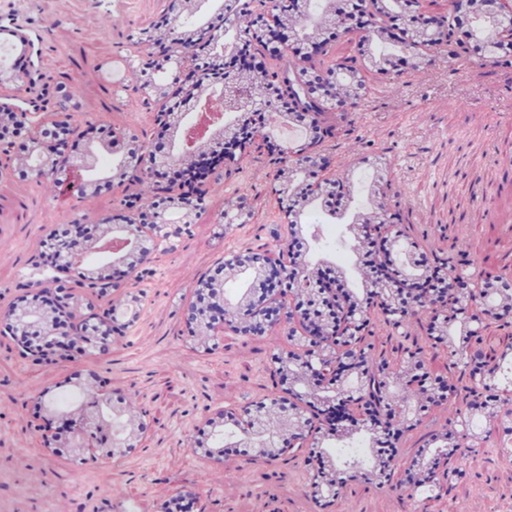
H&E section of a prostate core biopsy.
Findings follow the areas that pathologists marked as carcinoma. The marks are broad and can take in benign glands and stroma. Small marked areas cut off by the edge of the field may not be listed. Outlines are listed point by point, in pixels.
Adenocarcinoma, Gleason pattern 4 in about 75% of the tissue.
No cribriform glands.
Pattern 4:
(0, 22) (0, 183) (38, 182) (73, 206) (121, 192) (40, 231) (0, 276) (0, 354) (53, 376) (30, 403) (55, 461) (160, 441) (215, 462) (302, 453) (320, 467) (306, 511) (375, 487) (435, 507) (483, 451) (511, 487) (511, 249) (496, 274) (458, 247) (429, 252) (391, 218) (377, 151) (360, 150) (340, 177) (330, 152) (300, 158) (382, 84) (451, 57) (511, 71) (511, 0) (171, 0) (145, 60) (166, 99) (150, 168) (196, 186) (259, 147) (282, 165) (264, 180) (271, 229) (229, 256) (259, 221) (250, 190) (230, 191) (206, 224) (210, 246) (162, 301) (206, 210) (188, 191) (154, 191) (150, 140) (110, 120) (137, 106) (128, 60) (93, 60) (94, 113) (43, 68) (37, 42)